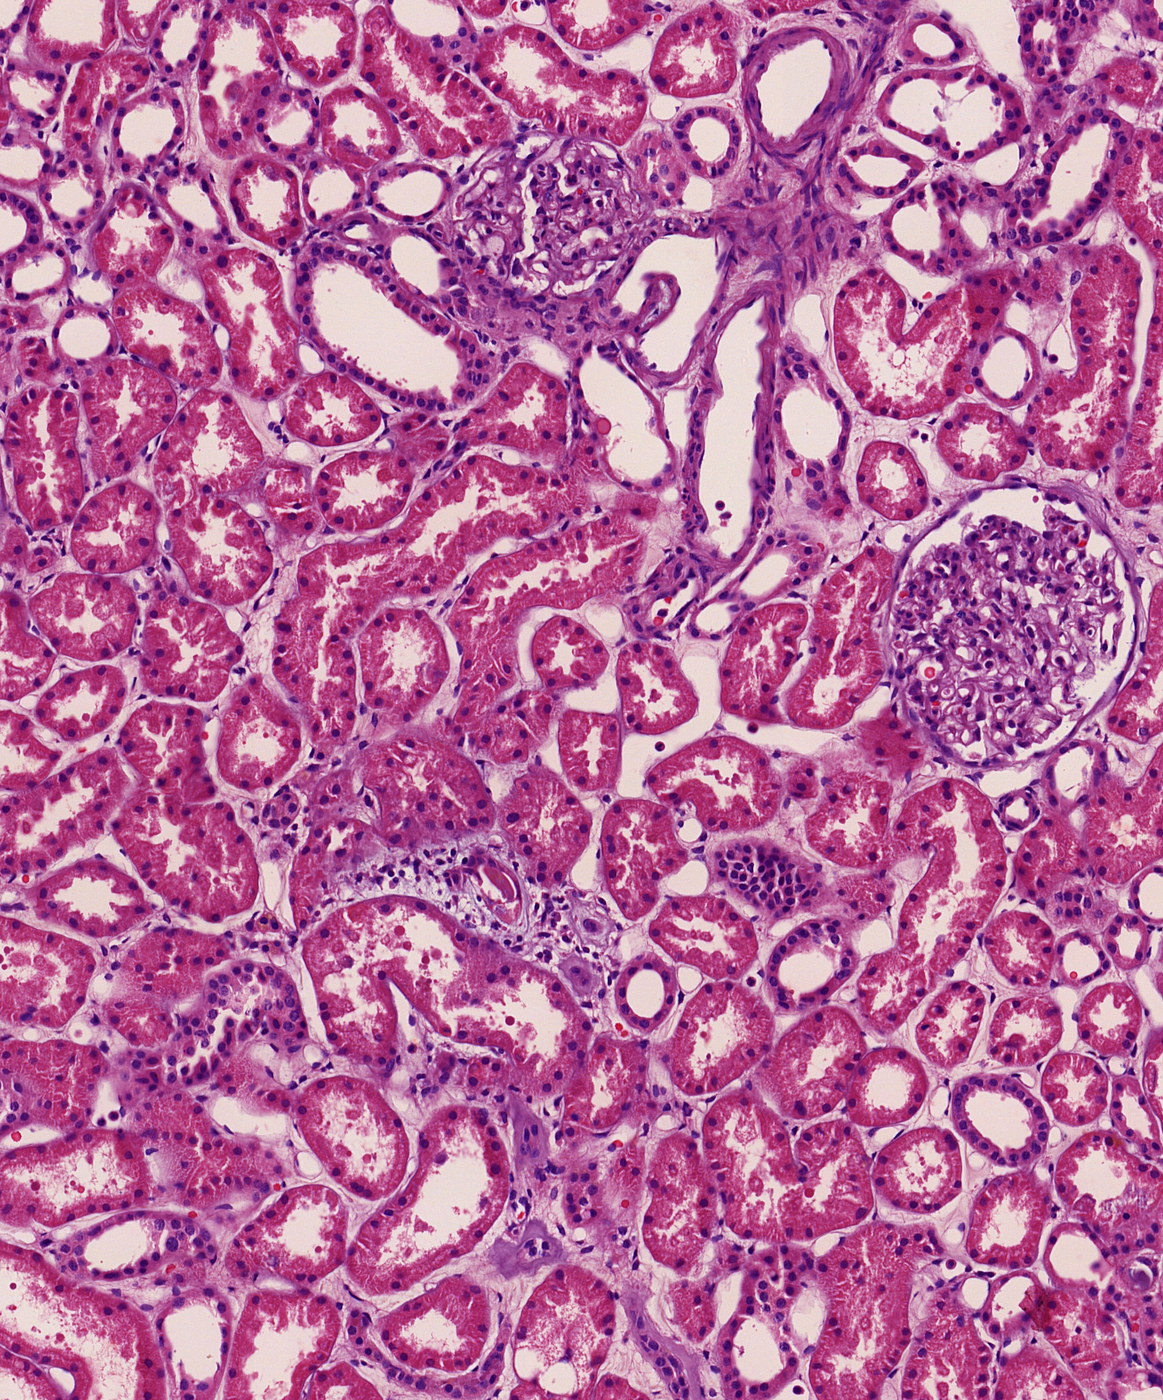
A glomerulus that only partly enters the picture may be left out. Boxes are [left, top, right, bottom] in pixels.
Renal histology.
Non-sclerosed glomerulus: [451, 129, 645, 287]
Non-sclerosed glomerulus: [879, 478, 1137, 770]
2 glomeruli, none sclerotic.